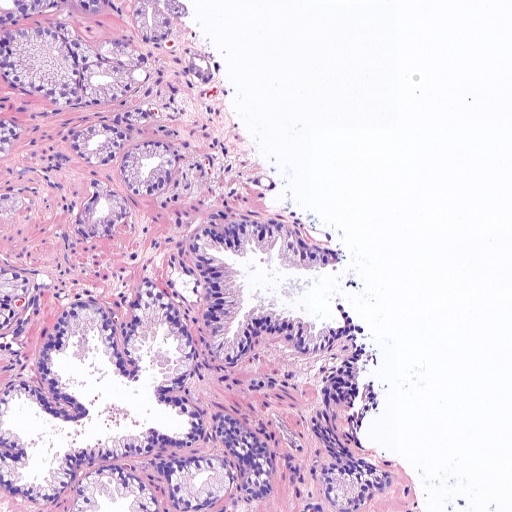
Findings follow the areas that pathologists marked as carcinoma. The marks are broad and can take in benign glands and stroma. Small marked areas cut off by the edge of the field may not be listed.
Prostate biopsy, hematoxylin and eosin, 10×.
Adenocarcinoma, Gleason pattern 3 in about 20% of the tissue.